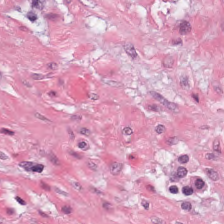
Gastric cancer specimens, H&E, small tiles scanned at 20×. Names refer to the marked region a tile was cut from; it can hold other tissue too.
Region of stroma.
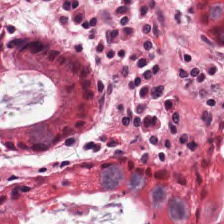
Region of normal gastric mucosa.
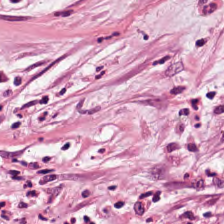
Region of stroma.
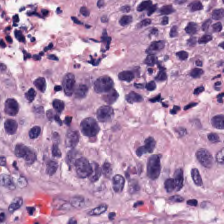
Region of tumor epithelium.